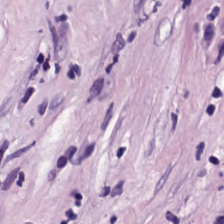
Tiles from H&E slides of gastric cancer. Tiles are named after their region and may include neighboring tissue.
Region of stroma.